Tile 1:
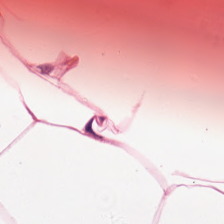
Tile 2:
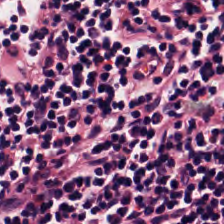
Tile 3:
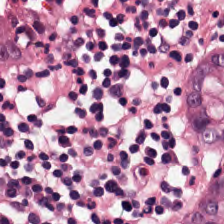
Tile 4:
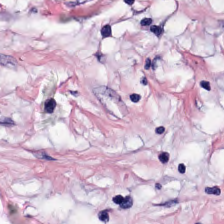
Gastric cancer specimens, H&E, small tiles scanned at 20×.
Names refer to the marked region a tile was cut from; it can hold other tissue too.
Tile 1: adipose tissue.
Tile 2: lymphocyte aggregate.
Tile 3: lymphocyte aggregate.
Tile 4: stroma.